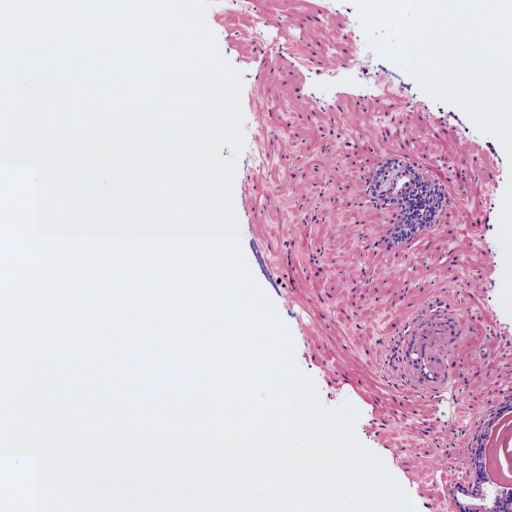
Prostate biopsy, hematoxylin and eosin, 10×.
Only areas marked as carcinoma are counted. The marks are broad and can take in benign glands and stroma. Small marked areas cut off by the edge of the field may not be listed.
No carcinoma. Benign prostate.